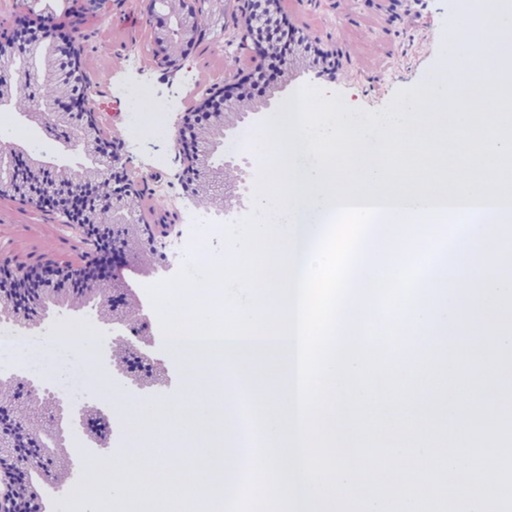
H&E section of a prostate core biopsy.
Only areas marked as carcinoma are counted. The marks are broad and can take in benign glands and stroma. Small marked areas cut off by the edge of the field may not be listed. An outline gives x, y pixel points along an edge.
Diagnosis: adenocarcinoma
Gleason pattern 4: about 10% of the tissue
Pattern 4:
133,0 140,11 150,82 162,92 179,89 208,53 233,60 246,40 249,0